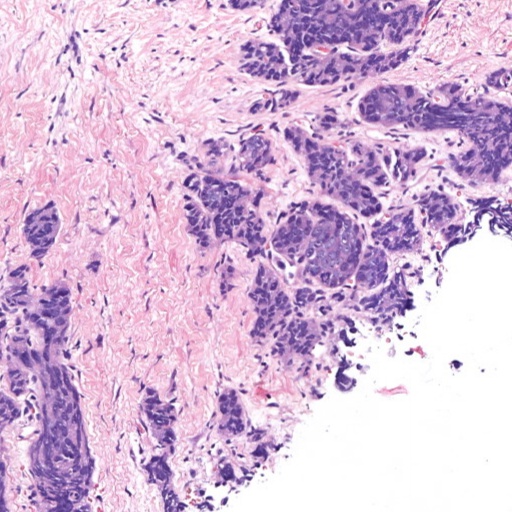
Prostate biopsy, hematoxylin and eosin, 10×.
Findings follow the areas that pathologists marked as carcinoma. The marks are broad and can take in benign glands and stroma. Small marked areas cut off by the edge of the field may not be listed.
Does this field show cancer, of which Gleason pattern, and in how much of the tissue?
Yes: adenocarcinoma of the prostate, Gleason pattern 5.
Pattern 5 in about 40% of the tissue.